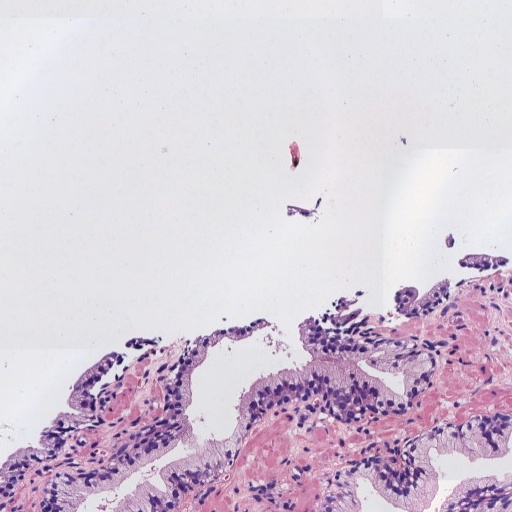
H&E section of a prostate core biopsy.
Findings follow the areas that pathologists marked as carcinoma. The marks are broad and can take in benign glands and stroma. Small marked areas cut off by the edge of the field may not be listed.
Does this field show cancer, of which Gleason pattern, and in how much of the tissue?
Benign prostatic tissue; no carcinoma.